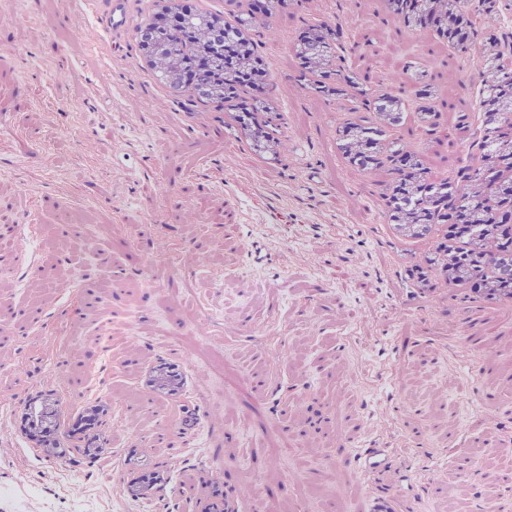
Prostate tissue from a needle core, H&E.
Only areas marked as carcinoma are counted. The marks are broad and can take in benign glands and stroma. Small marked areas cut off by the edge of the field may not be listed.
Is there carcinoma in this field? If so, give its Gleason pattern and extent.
Yes: prostatic adenocarcinoma, Gleason pattern 4.
Pattern 4 in about 35% of the tissue.